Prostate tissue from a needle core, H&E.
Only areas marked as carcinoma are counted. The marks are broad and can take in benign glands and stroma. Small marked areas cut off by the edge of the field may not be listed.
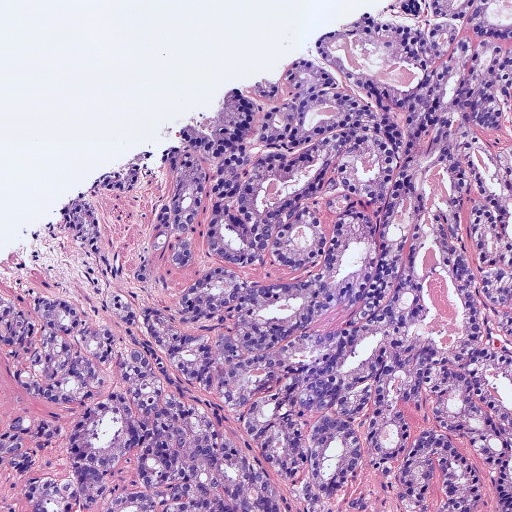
Diagnosis: prostatic adenocarcinoma
Gleason pattern 3: nearly all of the tissue